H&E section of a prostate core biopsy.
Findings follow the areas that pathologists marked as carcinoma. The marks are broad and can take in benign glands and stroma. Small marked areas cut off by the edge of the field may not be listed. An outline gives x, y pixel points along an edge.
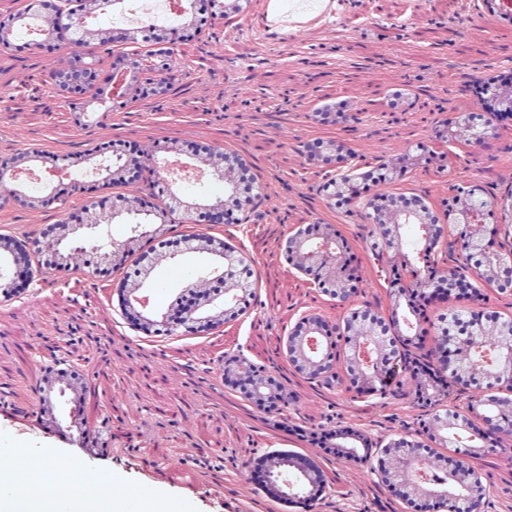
Prostatic adenocarcinoma, Gleason pattern 3 in about 15% of the tissue.
Pattern 3:
270,330 281,379 319,401 329,421 316,435 254,444 245,455 252,495 283,511 329,509 349,479 395,511 509,507 509,453 426,360 429,318 411,290 380,288 342,310 299,306